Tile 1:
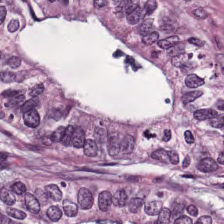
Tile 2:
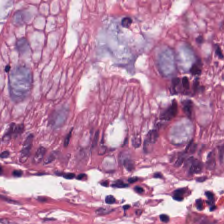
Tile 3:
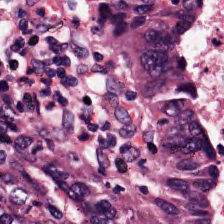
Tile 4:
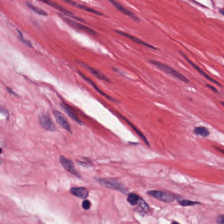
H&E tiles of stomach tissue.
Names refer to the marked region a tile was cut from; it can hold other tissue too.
Tile 1: tumor epithelium.
Tile 2: normal gastric mucosa.
Tile 3: tumor epithelium.
Tile 4: smooth muscle.